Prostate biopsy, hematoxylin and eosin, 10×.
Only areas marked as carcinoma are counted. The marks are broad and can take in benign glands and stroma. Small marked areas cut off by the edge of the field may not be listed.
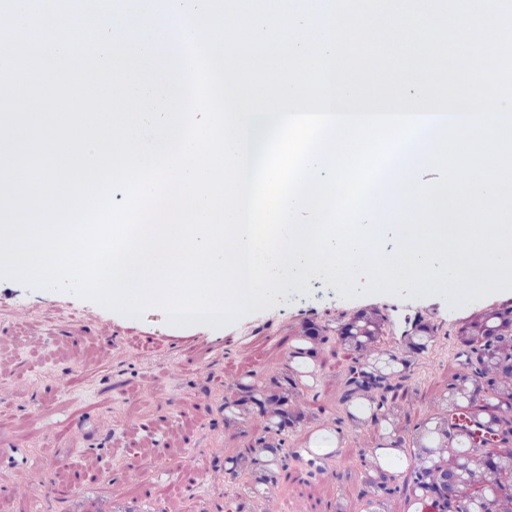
Diagnosis: adenocarcinoma
Gleason pattern 4: about 55% of the tissue